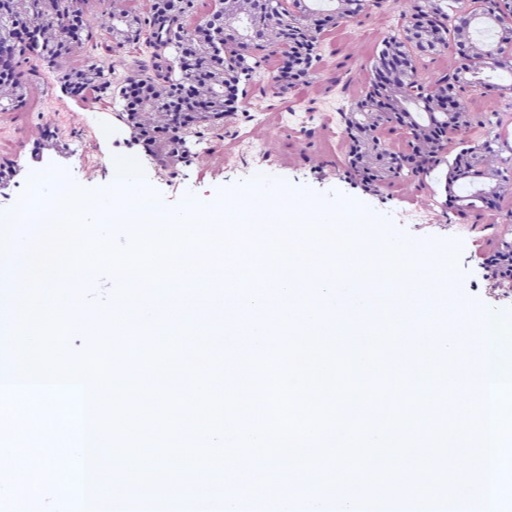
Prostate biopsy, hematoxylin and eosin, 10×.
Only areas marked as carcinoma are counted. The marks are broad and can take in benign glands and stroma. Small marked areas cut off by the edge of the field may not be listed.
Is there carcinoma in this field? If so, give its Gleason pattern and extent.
Yes: adenocarcinoma of the prostate, Gleason pattern 4.
Pattern 4 in about 65% of the tissue.